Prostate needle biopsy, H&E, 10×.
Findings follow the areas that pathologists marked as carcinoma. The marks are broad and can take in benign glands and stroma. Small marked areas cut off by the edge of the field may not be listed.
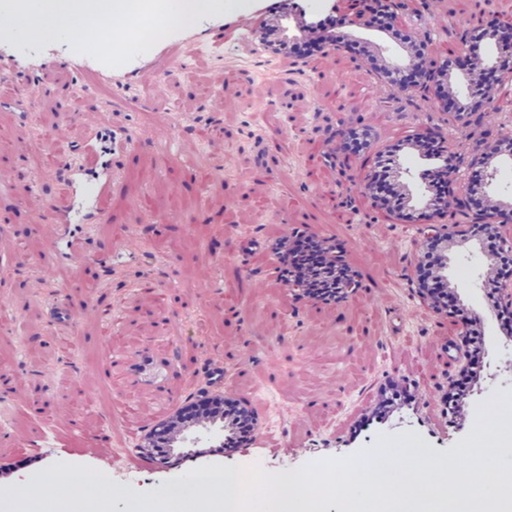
Benign prostatic tissue; no carcinoma.